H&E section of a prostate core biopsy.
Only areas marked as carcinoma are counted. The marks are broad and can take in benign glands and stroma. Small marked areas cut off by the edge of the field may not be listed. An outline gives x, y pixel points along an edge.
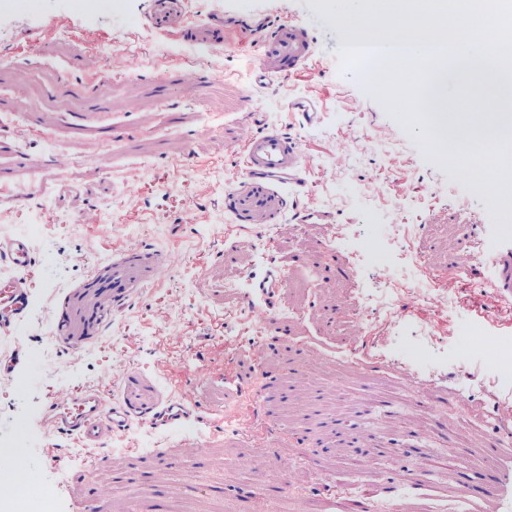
No carcinoma. Benign prostate.